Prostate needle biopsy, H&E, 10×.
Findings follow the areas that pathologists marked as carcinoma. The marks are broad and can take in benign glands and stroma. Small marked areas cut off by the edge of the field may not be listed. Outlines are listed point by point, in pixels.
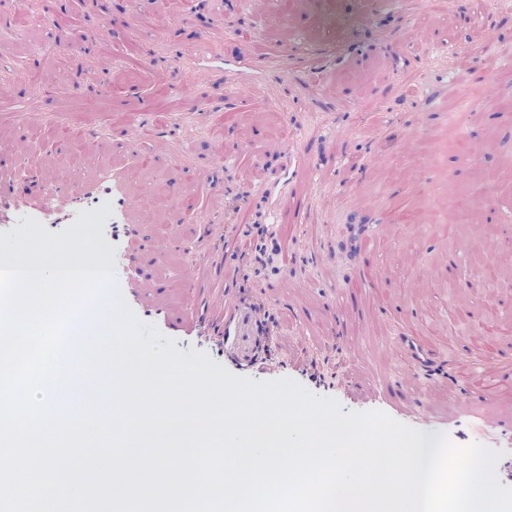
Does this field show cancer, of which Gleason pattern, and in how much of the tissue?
No carcinoma. Benign prostate.